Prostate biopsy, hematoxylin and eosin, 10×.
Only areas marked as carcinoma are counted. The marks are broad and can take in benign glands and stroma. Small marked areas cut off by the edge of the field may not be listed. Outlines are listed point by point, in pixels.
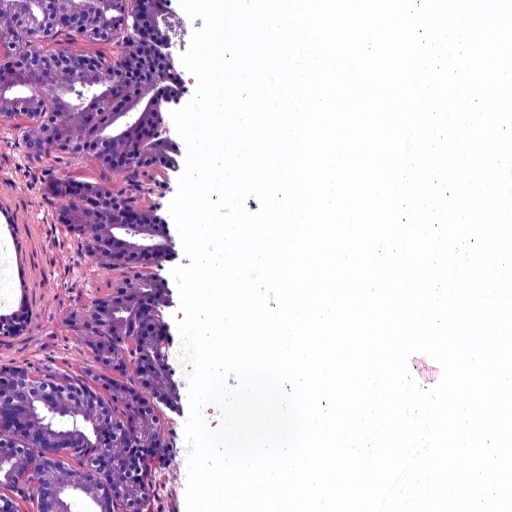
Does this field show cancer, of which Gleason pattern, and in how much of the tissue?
Yes: adenocarcinoma, Gleason pattern 3.
Pattern 3 in about 5% of the tissue.
Pattern 3:
(0, 436) (0, 490) (13, 491) (37, 511) (74, 511) (74, 496) (87, 498) (93, 511) (113, 511) (111, 491) (92, 476)